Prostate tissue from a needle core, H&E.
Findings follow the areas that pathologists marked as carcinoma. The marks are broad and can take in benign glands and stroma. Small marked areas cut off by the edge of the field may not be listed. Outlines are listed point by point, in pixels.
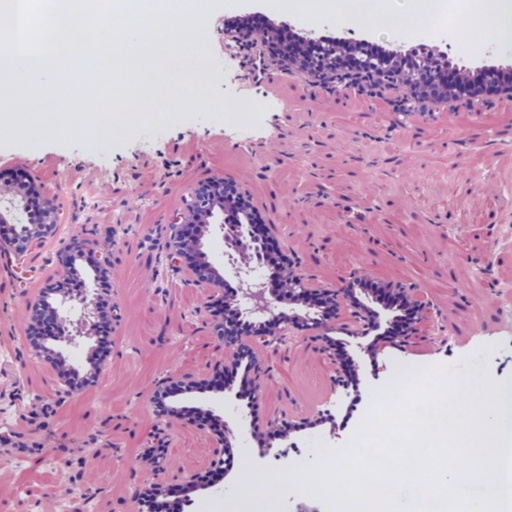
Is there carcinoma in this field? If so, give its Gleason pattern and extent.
No carcinoma. Benign prostate.